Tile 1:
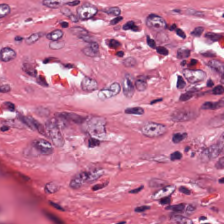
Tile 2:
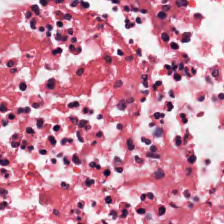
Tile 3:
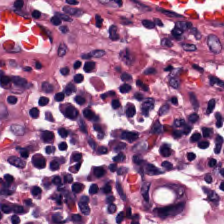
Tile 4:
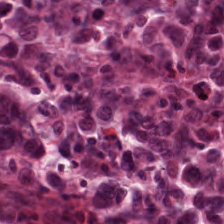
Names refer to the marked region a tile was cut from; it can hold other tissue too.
Stomach tissue of gastric cancer patients, hematoxylin and eosin.
Tile 1: stroma.
Tile 2: debris.
Tile 3: lymphocyte aggregate.
Tile 4: tumor epithelium.